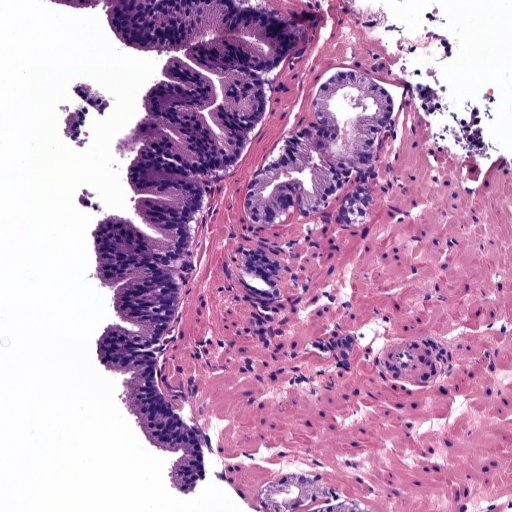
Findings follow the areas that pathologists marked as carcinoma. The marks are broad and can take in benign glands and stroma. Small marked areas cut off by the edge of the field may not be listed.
Prostate biopsy, hematoxylin and eosin, 10×.
Prostatic adenocarcinoma, Gleason pattern 3 in about 5% of the tissue.